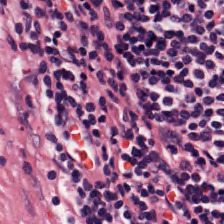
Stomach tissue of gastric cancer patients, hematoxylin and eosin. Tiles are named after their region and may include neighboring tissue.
Lymphocyte aggregate.
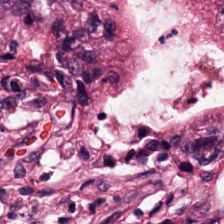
Tumor epithelium.
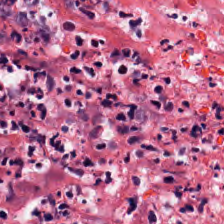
Debris.
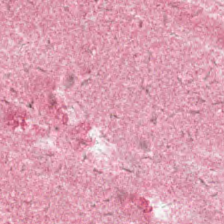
Debris.
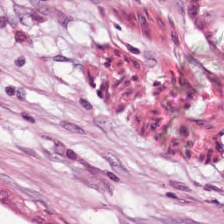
Stroma.
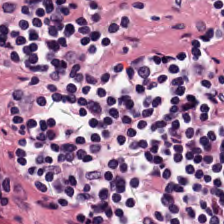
Lymphocyte aggregate.
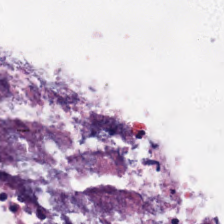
Debris.
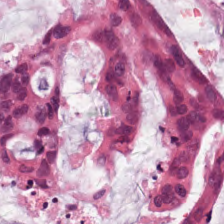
Tumor epithelium.